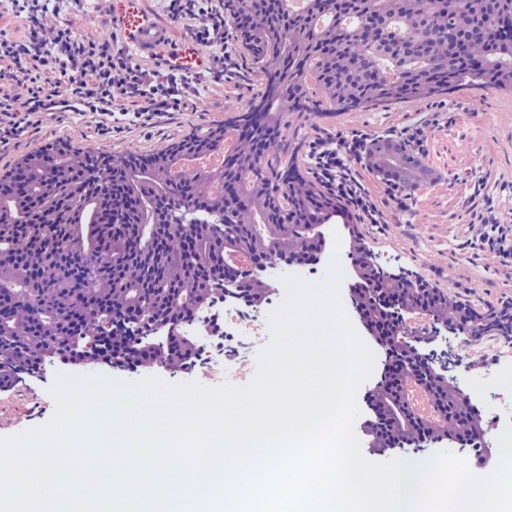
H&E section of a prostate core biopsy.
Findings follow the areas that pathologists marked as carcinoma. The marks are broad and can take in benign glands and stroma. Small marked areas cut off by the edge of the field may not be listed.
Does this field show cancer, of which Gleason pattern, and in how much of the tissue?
Yes: prostatic adenocarcinoma, Gleason pattern 4.
Pattern 4 in about 70% of the tissue.
There is a cribriform component.